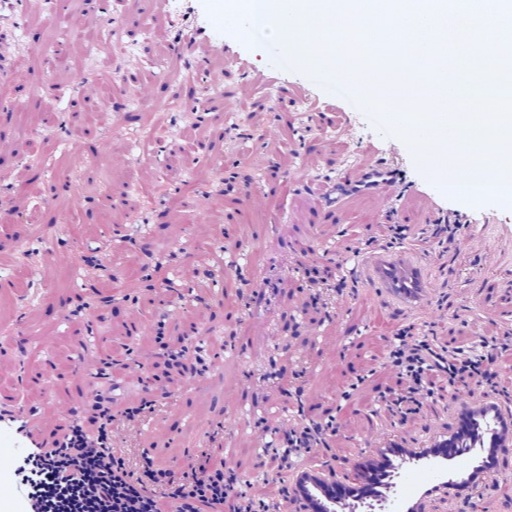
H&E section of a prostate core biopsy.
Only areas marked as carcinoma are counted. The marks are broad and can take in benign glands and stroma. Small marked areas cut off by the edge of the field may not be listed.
No carcinoma. Benign prostate.